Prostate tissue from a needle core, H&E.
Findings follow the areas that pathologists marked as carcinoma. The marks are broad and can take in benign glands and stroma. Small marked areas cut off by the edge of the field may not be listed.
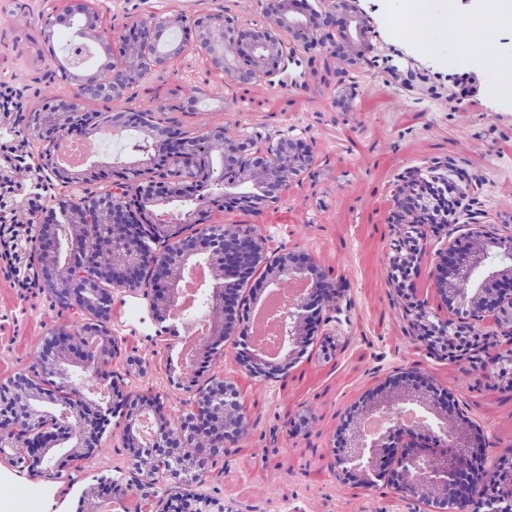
Adenocarcinoma, Gleason pattern 3 in about 65% of the tissue.